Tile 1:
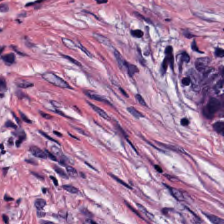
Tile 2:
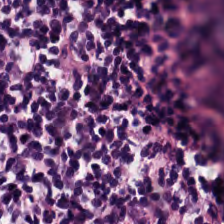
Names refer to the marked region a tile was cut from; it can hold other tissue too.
Stomach tissue of gastric cancer patients, hematoxylin and eosin.
Tile 1: stroma.
Tile 2: lymphocyte aggregate.